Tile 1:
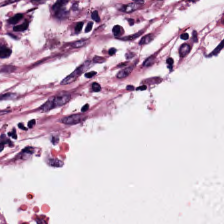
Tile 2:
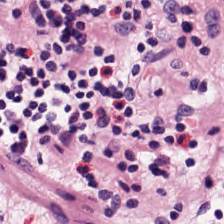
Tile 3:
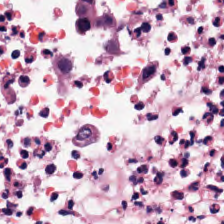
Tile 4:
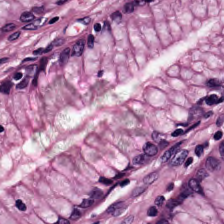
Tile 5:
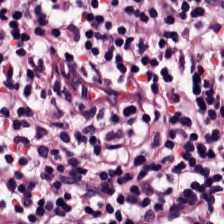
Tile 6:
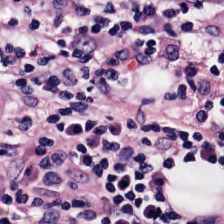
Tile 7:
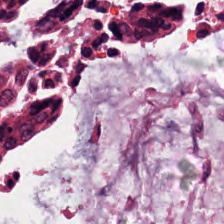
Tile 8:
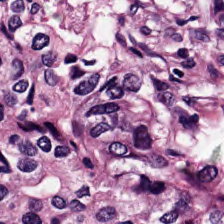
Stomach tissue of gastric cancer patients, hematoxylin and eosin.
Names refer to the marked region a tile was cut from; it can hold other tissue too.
Tile 1: stroma.
Tile 2: lymphocyte aggregate.
Tile 3: debris.
Tile 4: normal gastric mucosa.
Tile 5: lymphocyte aggregate.
Tile 6: lymphocyte aggregate.
Tile 7: mucin.
Tile 8: tumor epithelium.